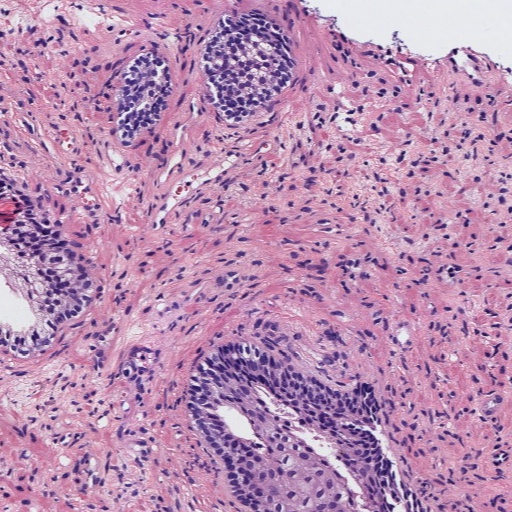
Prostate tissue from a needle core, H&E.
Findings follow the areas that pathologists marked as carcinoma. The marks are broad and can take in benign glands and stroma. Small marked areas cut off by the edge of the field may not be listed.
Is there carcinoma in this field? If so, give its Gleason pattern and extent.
No carcinoma. Benign prostate.